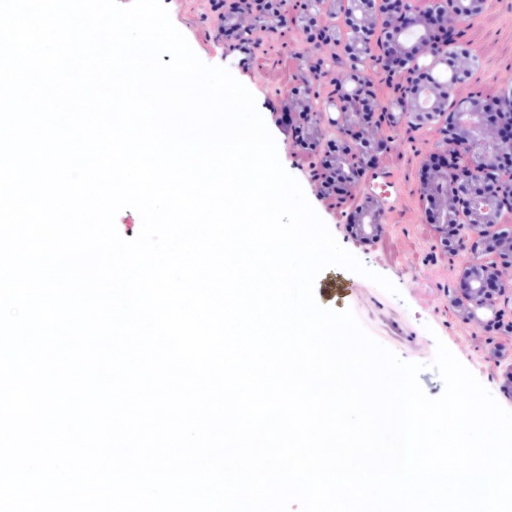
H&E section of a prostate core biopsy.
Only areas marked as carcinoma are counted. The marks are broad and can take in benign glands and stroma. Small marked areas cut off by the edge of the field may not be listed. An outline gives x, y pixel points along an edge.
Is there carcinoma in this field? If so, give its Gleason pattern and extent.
Yes: adenocarcinoma, Gleason pattern 4.
Pattern 4 in about 90% of the tissue.
No cribriform glands.
Pattern 4:
171,0 511,389 511,63 492,75 476,46 501,0